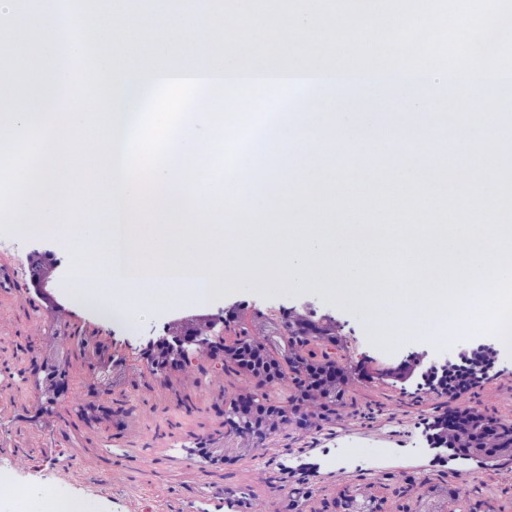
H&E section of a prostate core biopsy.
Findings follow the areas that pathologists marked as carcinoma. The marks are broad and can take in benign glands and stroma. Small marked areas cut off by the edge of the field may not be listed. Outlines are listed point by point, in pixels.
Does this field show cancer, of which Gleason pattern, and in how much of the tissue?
Yes: prostatic adenocarcinoma, Gleason pattern 5.
Pattern 5 in about 40% of the tissue.
Pattern 5:
0,360 0,399 6,393 29,387 35,401 2,420 2,426 13,435 33,433 61,416 66,416 76,431 130,421 136,414 138,395 150,387 150,381 134,376 122,350 111,343 99,344 89,333 62,320 47,322 47,358 35,356 19,372 5,367
145,343 147,358 154,366 174,373 163,376 181,374 189,364 236,376 248,391 247,400 220,416 222,432 197,453 197,468 248,462 278,441 306,431 327,412 367,426 383,426 373,411 372,392 359,369 326,358 297,335 207,331 197,337 219,357 182,360 160,341
501,511 492,507 484,491 447,487 432,491 399,493 393,489 388,478 359,483 350,489 341,489 326,483 278,483 274,480 263,480 256,485 223,491 214,501 223,510 232,511 252,510 263,503 278,503 279,511 301,511 307,508 309,511
423,435 438,456 455,468 511,470 511,434 490,420 453,410 443,416 432,435